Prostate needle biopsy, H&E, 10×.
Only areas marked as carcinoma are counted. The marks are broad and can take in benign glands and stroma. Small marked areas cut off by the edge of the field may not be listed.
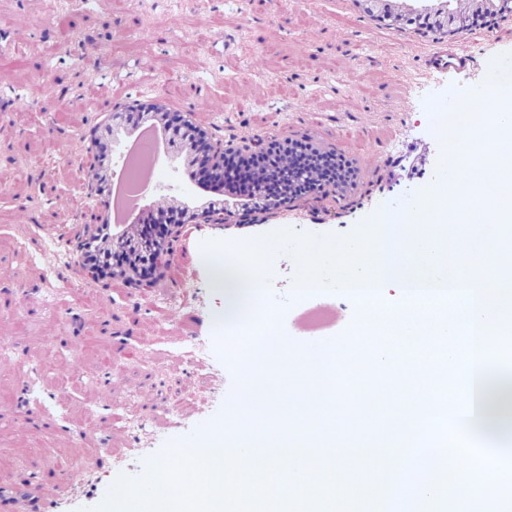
Benign prostatic tissue; no carcinoma.